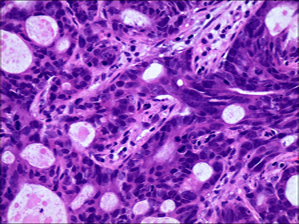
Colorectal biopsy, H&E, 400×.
Impression: adenocarcinoma.